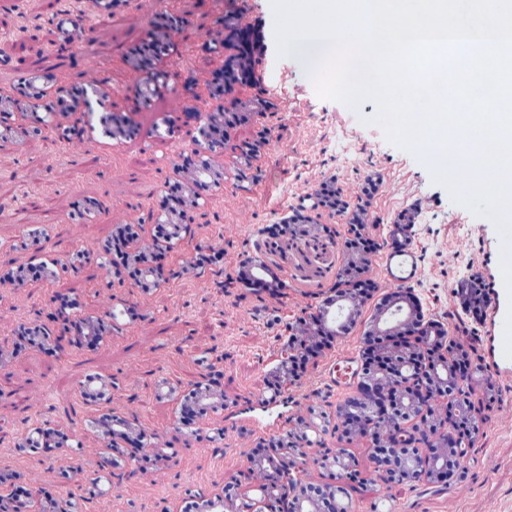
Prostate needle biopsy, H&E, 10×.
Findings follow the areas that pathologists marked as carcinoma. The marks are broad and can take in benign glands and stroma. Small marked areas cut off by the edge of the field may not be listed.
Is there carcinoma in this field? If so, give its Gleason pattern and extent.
Yes: adenocarcinoma, Gleason pattern 4.
Pattern 4 in about 85% of the tissue.
Cribriform pattern: absent.